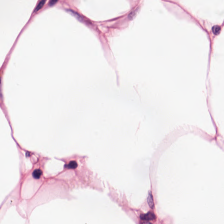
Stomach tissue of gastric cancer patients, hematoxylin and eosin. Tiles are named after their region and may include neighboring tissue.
Region of adipose tissue.
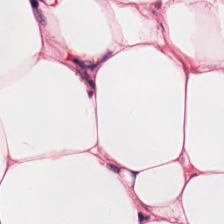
Region of adipose tissue.
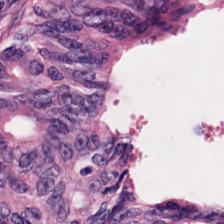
Region of tumor epithelium.
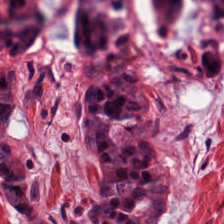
Region of tumor epithelium.
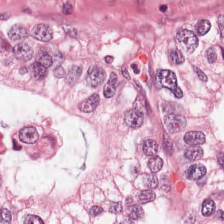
Region of tumor epithelium.
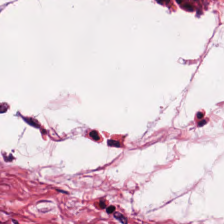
Region of adipose tissue.
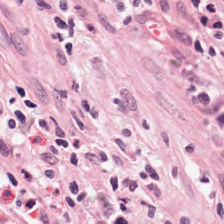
Region of stroma.
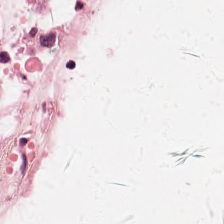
Region of mucus.